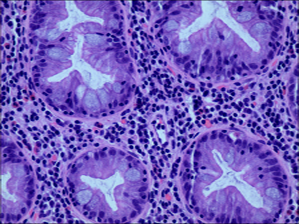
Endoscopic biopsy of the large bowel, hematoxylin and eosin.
This is a serrated adenoma.